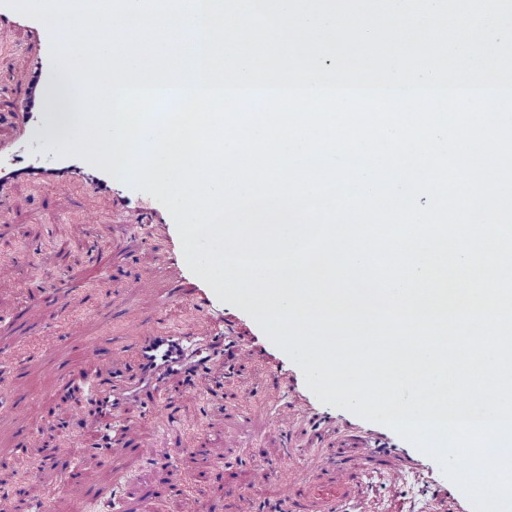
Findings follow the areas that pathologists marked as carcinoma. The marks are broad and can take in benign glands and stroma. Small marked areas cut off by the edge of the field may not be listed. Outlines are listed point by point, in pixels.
Prostate biopsy, hematoxylin and eosin, 10×.
Benign prostatic tissue; no carcinoma.